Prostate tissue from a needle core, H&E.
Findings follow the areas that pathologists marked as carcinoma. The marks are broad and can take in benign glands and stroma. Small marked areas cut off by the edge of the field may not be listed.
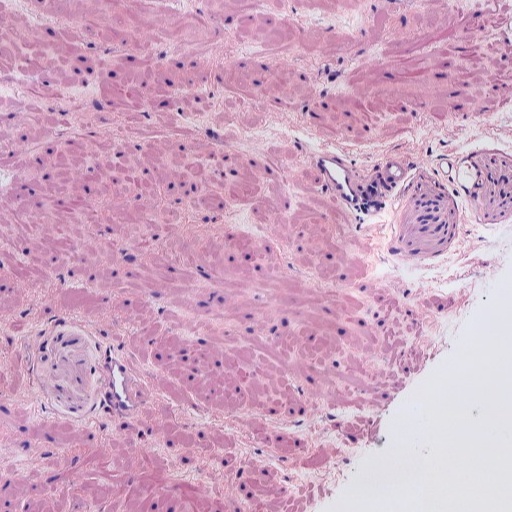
Benign prostatic tissue; no carcinoma.